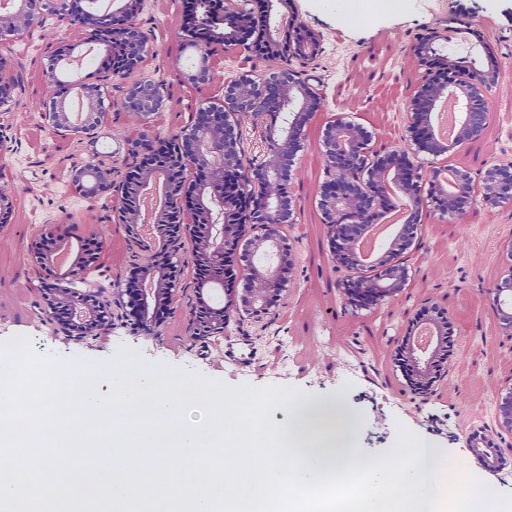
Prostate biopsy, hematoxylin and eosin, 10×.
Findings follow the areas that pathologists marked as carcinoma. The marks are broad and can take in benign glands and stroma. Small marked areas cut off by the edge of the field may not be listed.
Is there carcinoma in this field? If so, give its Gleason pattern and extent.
Yes: adenocarcinoma, Gleason pattern 3.
Pattern 3 in nearly all of the tissue.